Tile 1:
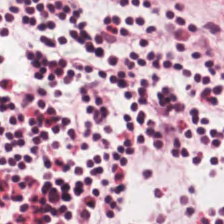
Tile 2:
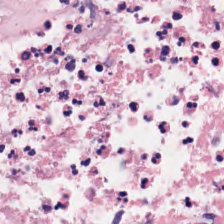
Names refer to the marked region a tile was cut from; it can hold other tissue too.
Gastric cancer specimens, H&E, small tiles scanned at 20×.
Tile 1: lymphocyte aggregate.
Tile 2: debris.